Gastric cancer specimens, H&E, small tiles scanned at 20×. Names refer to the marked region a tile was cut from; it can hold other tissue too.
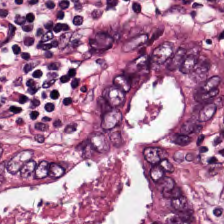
Tissue class: tumor epithelium.
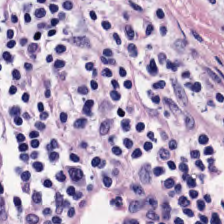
Tissue class: lymphocyte aggregate.
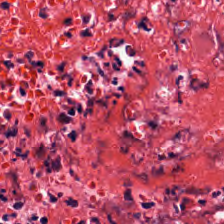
Tissue class: debris.
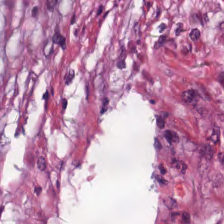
Tissue class: stroma.